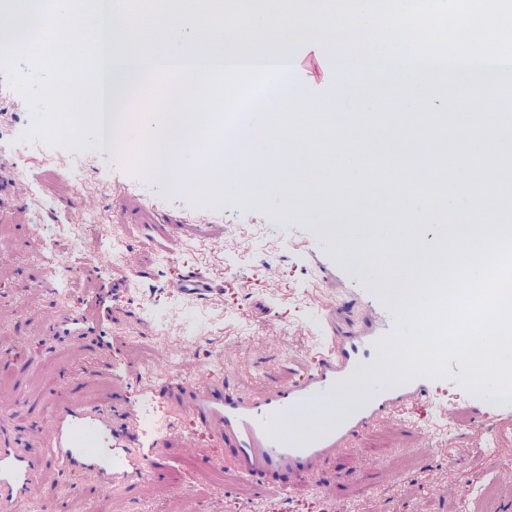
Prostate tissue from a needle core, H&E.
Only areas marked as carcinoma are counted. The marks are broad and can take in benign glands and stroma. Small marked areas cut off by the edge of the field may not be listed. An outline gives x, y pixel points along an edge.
Benign prostatic tissue; no carcinoma.